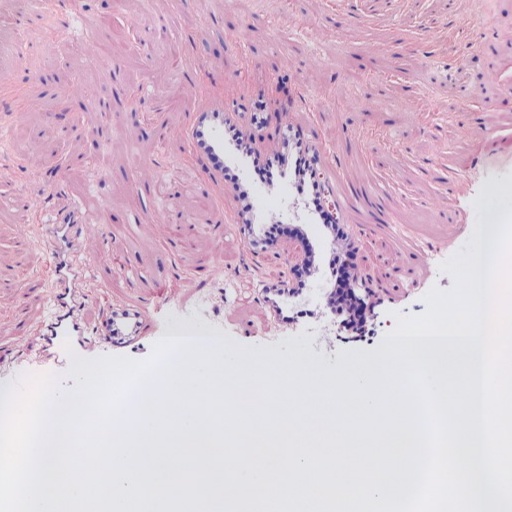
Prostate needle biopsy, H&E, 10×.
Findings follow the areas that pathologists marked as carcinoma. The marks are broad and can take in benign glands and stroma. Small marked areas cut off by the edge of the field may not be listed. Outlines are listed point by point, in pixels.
Benign prostatic tissue; no carcinoma.